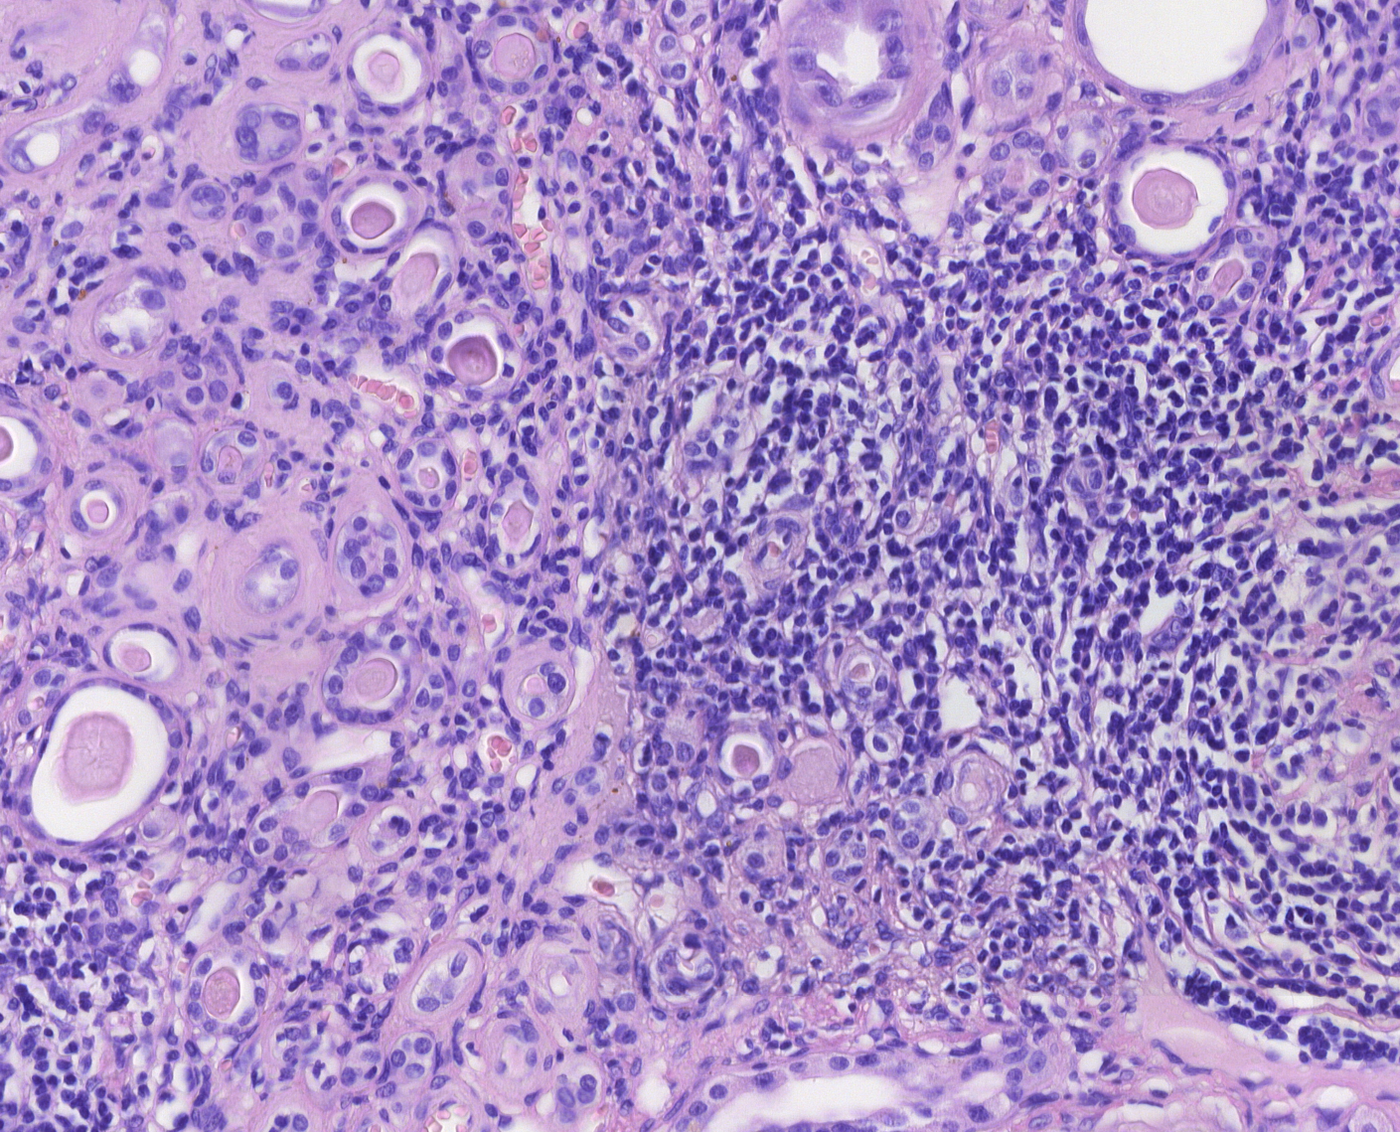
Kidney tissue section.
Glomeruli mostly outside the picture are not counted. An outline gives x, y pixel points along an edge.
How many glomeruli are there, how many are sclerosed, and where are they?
No glomeruli in this field.